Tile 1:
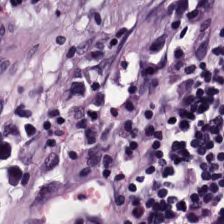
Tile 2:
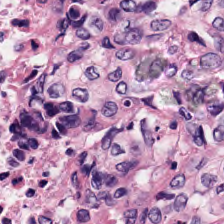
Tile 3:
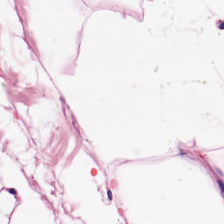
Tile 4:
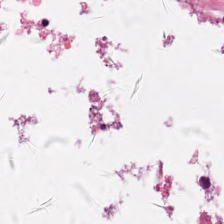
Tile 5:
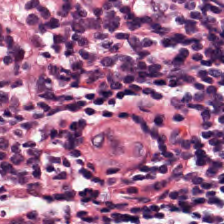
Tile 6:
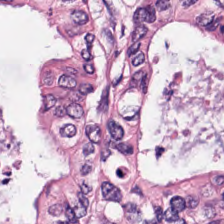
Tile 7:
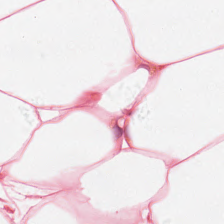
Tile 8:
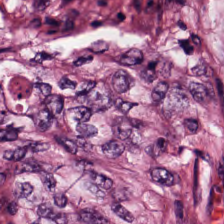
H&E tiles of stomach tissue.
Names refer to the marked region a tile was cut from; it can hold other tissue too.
Tile 1: lymphocyte aggregate.
Tile 2: tumor epithelium.
Tile 3: adipose tissue.
Tile 4: mucin.
Tile 5: lymphocyte aggregate.
Tile 6: tumor epithelium.
Tile 7: adipose tissue.
Tile 8: tumor epithelium.